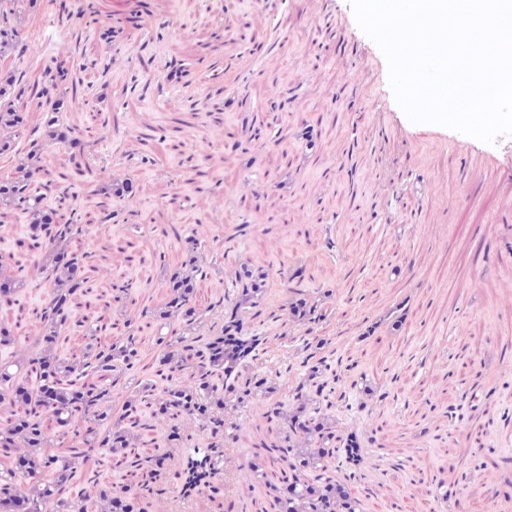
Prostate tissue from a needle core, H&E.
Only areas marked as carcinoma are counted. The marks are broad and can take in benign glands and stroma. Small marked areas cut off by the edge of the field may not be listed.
Adenocarcinoma, Gleason pattern 5 in about 60% of the tissue.